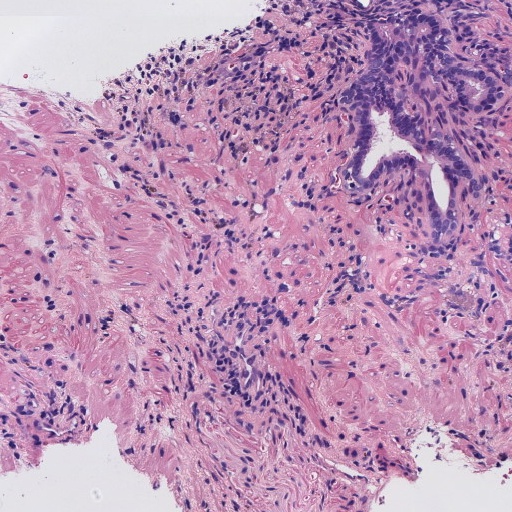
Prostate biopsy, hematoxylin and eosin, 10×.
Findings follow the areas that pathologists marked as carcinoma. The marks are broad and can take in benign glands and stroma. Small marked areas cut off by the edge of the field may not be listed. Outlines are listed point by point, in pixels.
No carcinoma. Benign prostate.